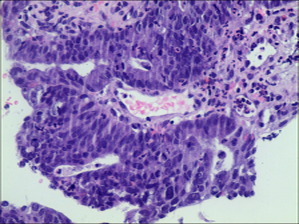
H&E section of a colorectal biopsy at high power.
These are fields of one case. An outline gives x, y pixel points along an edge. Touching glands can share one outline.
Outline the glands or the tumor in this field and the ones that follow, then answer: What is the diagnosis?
Tumor epithelium in the picture above:
(0, 0) (10, 57) (55, 64) (10, 70) (34, 109) (16, 137) (21, 166) (36, 166) (51, 187) (85, 205) (136, 204) (139, 223) (207, 198) (253, 194) (253, 140) (232, 116) (212, 110) (193, 120) (180, 113) (141, 118) (116, 90) (126, 83) (179, 91) (189, 75) (214, 62) (219, 23) (290, 0) (150, 0) (132, 26) (116, 33) (80, 26) (62, 45) (21, 41) (16, 21) (27, 0); excluding (94, 64) (94, 68) (84, 76) (71, 76) (59, 66) (62, 63) (75, 63) (80, 61) (91, 61)
(0, 201) (0, 223) (72, 223) (60, 212) (37, 203) (17, 208)
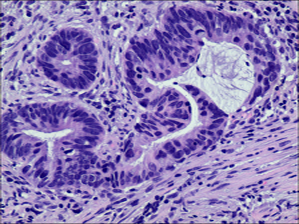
Tumor epithelium in the picture above:
(268, 28) (251, 15) (164, 9) (153, 38) (126, 53) (125, 87) (139, 115) (113, 162) (101, 166) (88, 149) (101, 131) (94, 115) (0, 101) (0, 150) (29, 156) (23, 172) (35, 187) (123, 188) (155, 177) (185, 153) (203, 154) (235, 110) (264, 94) (279, 70)
(57, 31) (37, 50) (39, 65) (49, 78) (59, 80) (72, 90) (88, 90) (94, 81) (97, 59) (91, 35) (82, 28)
Colorectal adenocarcinoma.